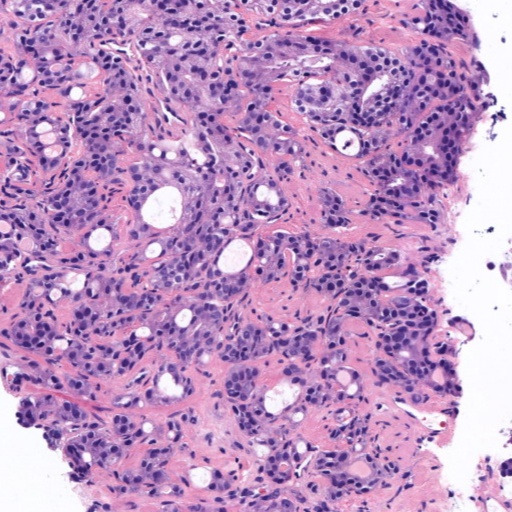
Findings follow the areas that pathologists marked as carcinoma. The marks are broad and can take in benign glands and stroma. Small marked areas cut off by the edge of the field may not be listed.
Prostate needle biopsy, H&E, 10×.
Adenocarcinoma, Gleason pattern 4 in nearly all of the tissue.
Cribriform pattern: absent.